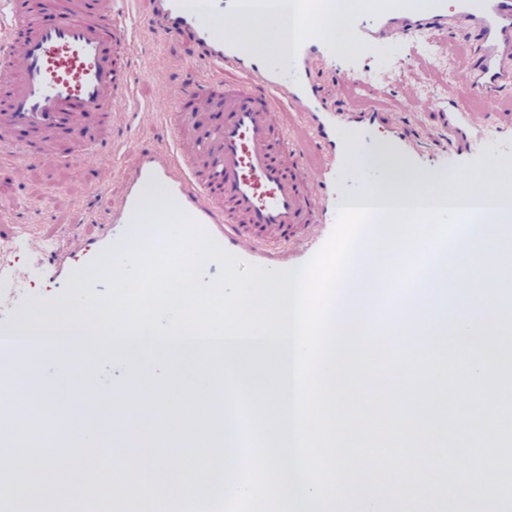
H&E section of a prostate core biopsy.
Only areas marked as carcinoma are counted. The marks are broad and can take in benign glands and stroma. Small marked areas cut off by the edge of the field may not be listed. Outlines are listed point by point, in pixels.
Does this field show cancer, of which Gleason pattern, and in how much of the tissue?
Benign prostatic tissue; no carcinoma.